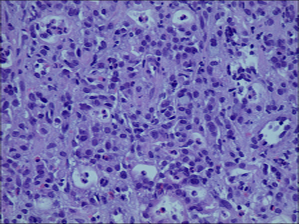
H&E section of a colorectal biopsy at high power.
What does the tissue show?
Colorectal adenocarcinoma.